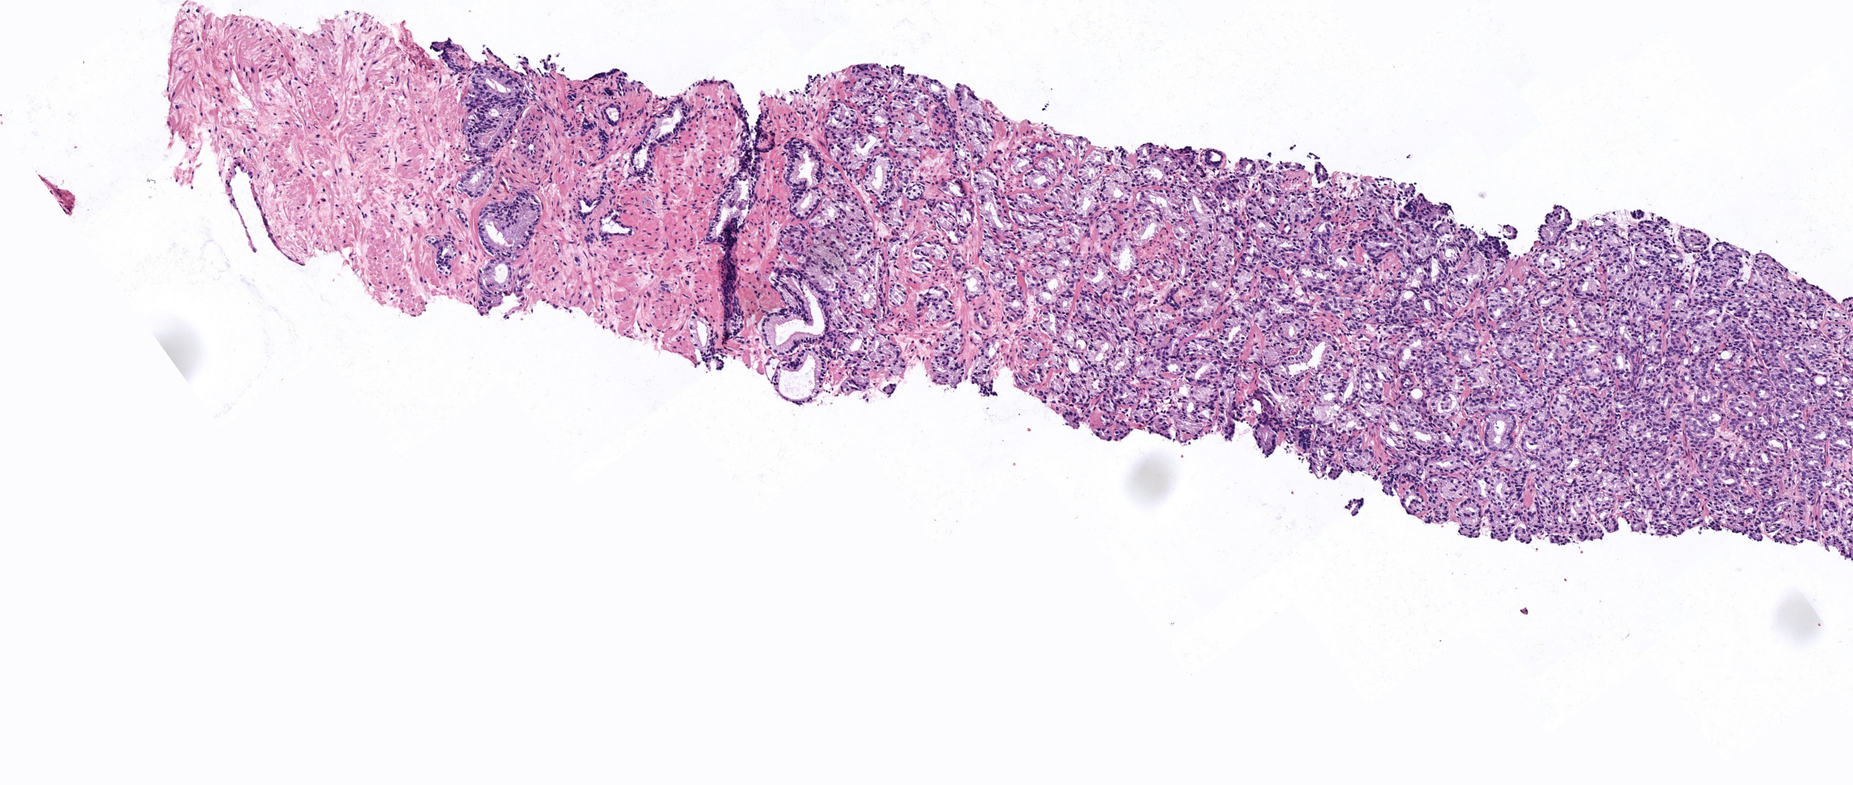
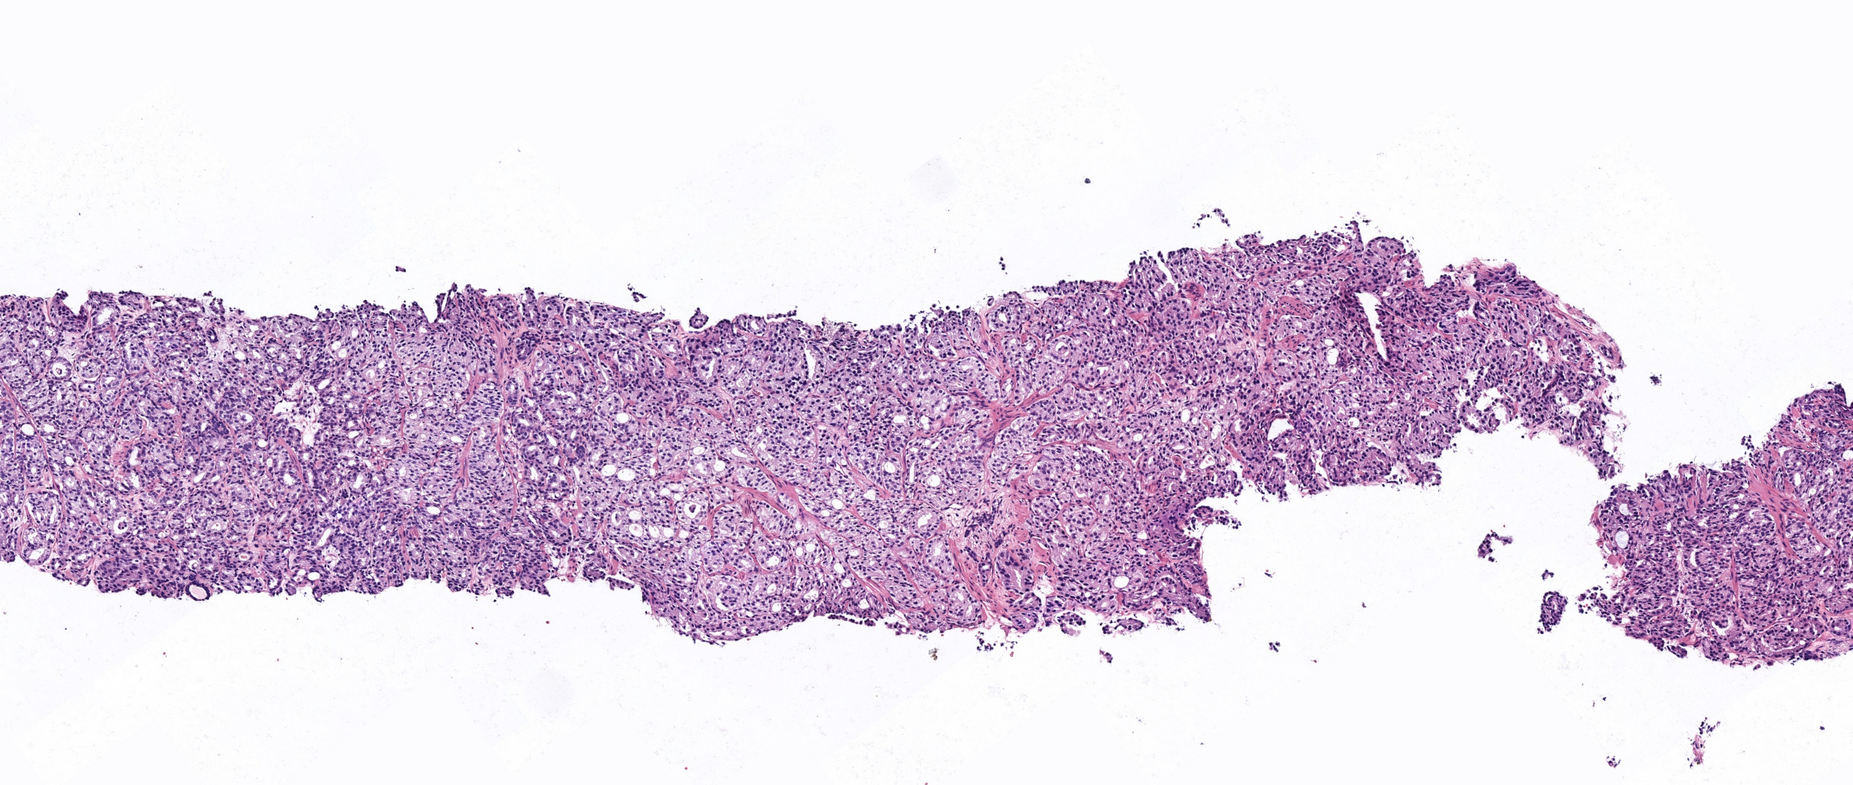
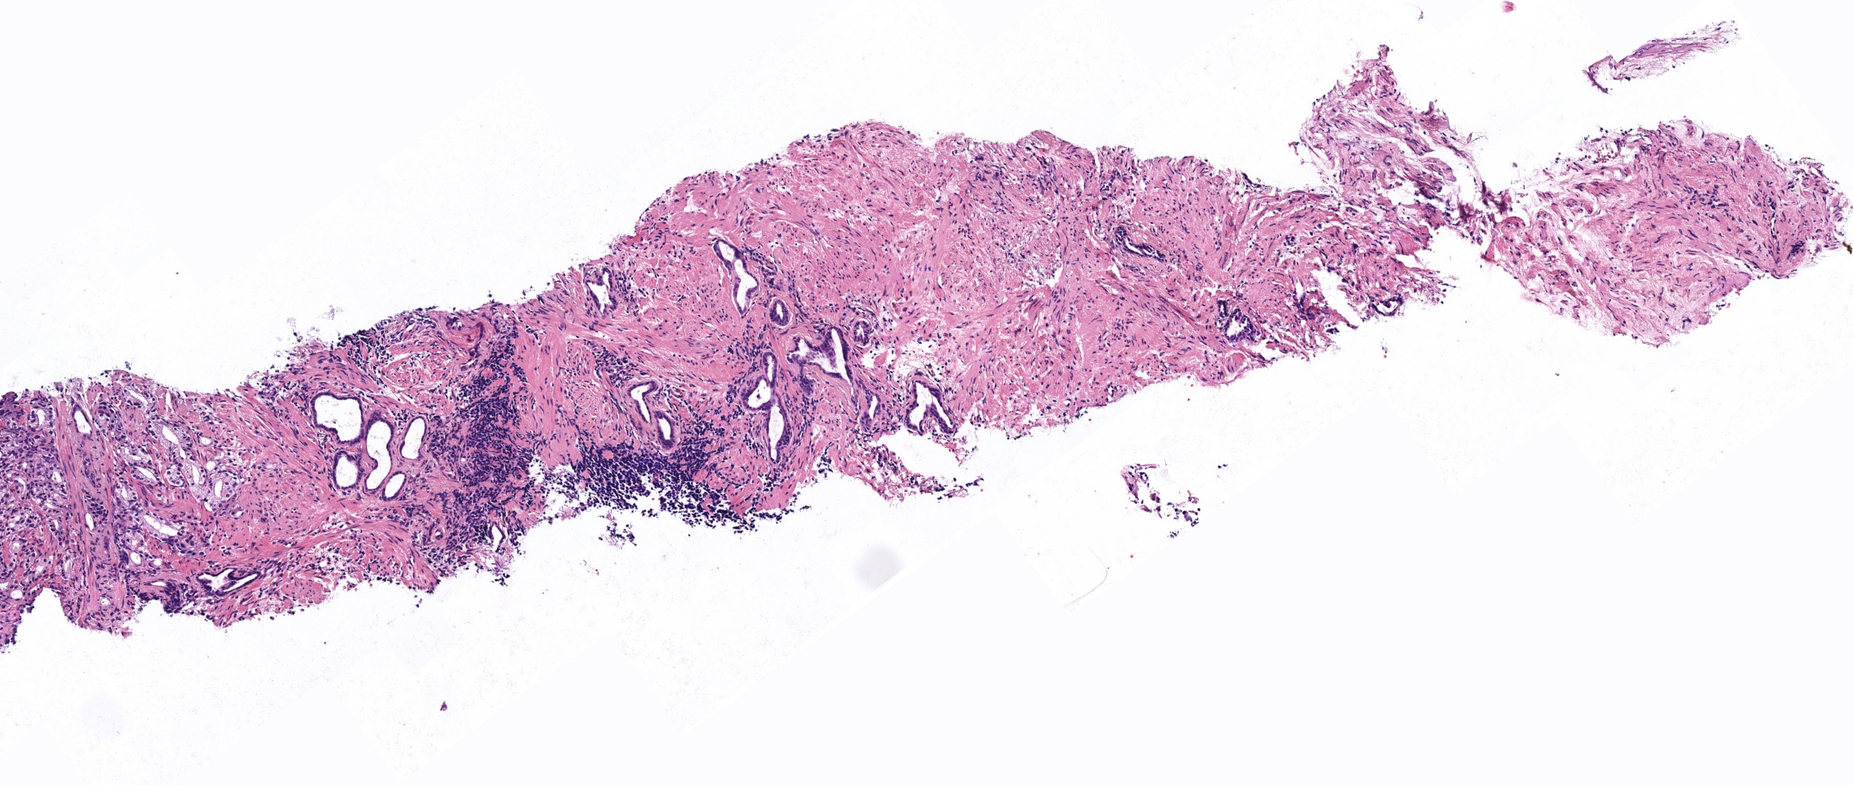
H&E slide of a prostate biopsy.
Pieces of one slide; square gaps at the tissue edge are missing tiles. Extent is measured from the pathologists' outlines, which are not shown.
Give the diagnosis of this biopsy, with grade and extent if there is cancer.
Prostatic adenocarcinoma, Gleason score 4+4=8, grade group 4.
Carcinoma involves about 55% of the tissue.